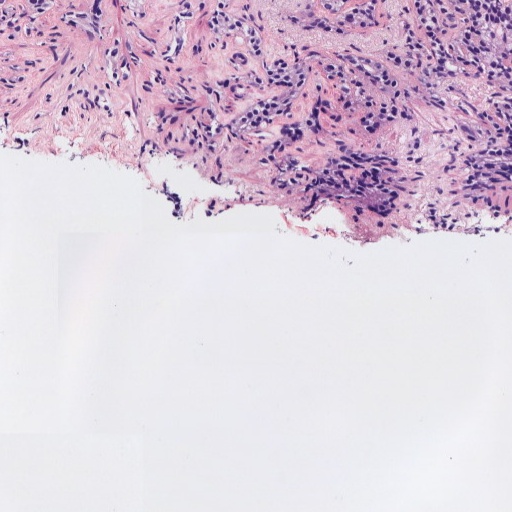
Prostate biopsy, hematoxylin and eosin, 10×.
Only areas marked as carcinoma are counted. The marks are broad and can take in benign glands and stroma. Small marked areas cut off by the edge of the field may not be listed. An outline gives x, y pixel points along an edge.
Diagnosis: adenocarcinoma of the prostate
Gleason pattern 4: nearly all of the tissue
No cribriform glands.
Pattern 4:
0,0 2,131 360,221 511,226 511,0